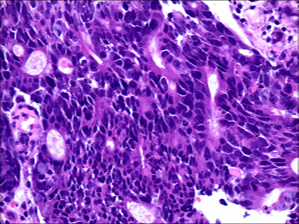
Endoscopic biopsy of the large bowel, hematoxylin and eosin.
Impression: adenocarcinoma.